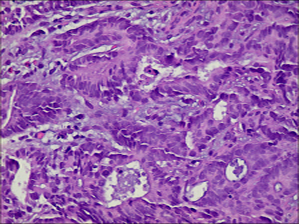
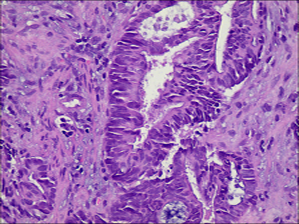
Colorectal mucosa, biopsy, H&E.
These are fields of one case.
Impression: colorectal adenocarcinoma.